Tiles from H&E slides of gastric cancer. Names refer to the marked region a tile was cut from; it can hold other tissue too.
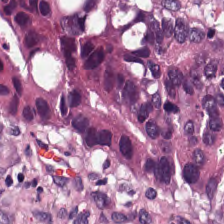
Tissue type: tumor epithelium.
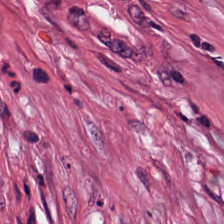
Tissue type: stroma.
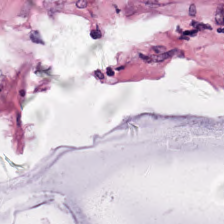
Tissue type: mucus.
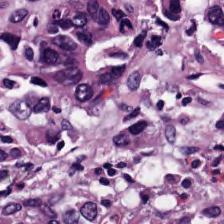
Tissue type: tumor epithelium.
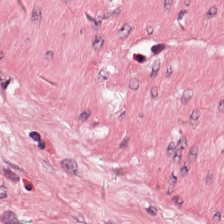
Tissue type: muscle.
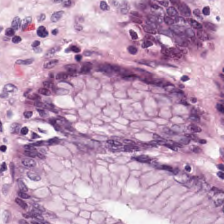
Tissue type: normal mucosa.